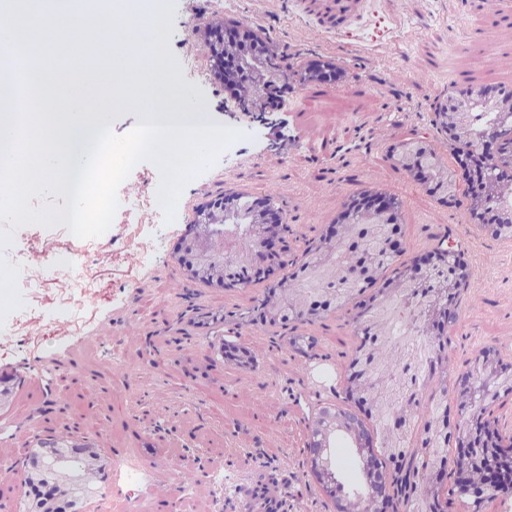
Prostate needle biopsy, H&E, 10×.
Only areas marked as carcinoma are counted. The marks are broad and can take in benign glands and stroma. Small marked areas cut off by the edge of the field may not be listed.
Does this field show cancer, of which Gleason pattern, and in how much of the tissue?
Yes: adenocarcinoma of the prostate, Gleason pattern 3.
Pattern 3 in about 50% of the tissue.